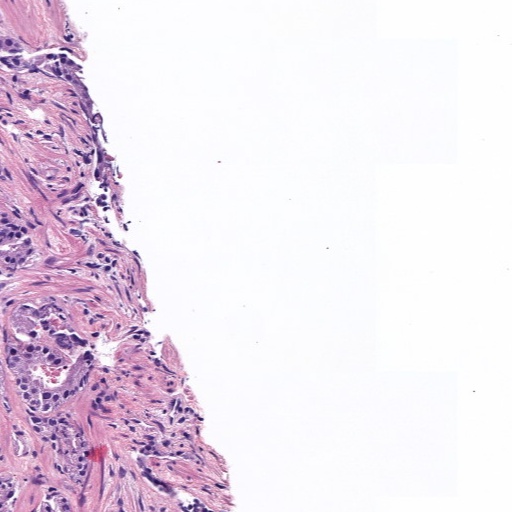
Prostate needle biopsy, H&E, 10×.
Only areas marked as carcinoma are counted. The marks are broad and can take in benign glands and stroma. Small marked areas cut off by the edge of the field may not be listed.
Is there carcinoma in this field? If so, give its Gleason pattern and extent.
Yes: adenocarcinoma of the prostate, Gleason pattern 4.
Pattern 4 in about 40% of the tissue.